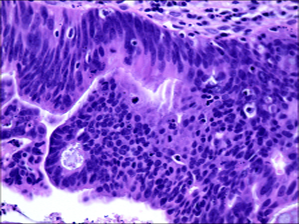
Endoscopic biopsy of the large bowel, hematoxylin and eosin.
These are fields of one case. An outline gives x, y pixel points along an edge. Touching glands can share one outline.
Tumor in the picture above:
0,0 0,72 15,71 19,94 53,114 79,99 81,72 103,69 97,50 117,36 127,64 149,52 151,64 171,60 195,77 189,107 162,133 118,106 112,79 98,84 50,136 53,185 98,180 97,191 114,195 139,182 145,197 176,213 174,223 298,223 298,43 275,39 259,53 222,40 195,51 143,16 102,18 96,8 65,40 43,5
7,105 0,110 0,139 15,136 31,140 13,155 15,164 10,176 15,183 24,180 33,184 43,176 34,160 40,154 39,147 44,143 45,127 39,119 38,110 18,110 15,106
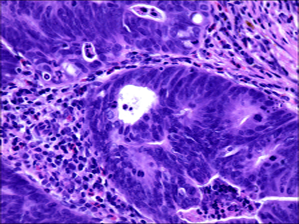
Tumor in the picture above:
0,36 33,63 48,62 55,51 62,59 81,59 85,41 97,53 117,55 118,34 150,52 178,53 184,40 198,36 192,17 206,15 207,6 206,0 0,0
0,44 0,87 4,87 7,83 5,73 12,73 18,60 5,46
0,164 0,223 93,223 60,209 49,194
87,95 112,180 156,223 184,223 174,209 196,204 196,186 217,173 252,198 298,196 298,120 260,92 172,65 113,75
259,212 263,223 298,223 298,202 267,200
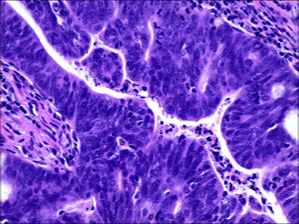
Tumor in the picture above:
0,0 0,55 53,101 61,115 75,118 81,147 79,166 62,174 14,158 6,174 16,178 20,189 13,203 0,202 0,220 233,223 242,208 232,197 217,195 209,166 200,163 201,146 195,149 181,135 177,143 169,141 144,154 139,147 151,130 151,110 133,99 117,104 70,83 27,22
26,0 63,56 82,56 90,36 103,30 122,51 130,78 147,81 165,110 182,119 210,114 227,92 243,87 246,97 221,121 241,166 288,146 282,124 298,108 298,75 267,45 188,0
93,50 82,61 82,64 88,67 93,78 104,80 111,87 117,86 121,81 122,71 116,55 103,48
239,223 275,223 271,218 264,214 259,215 247,211 242,216
288,165 277,176 266,179 263,187 275,195 289,223 298,223 298,166
Diagnosis: adenocarcinoma.